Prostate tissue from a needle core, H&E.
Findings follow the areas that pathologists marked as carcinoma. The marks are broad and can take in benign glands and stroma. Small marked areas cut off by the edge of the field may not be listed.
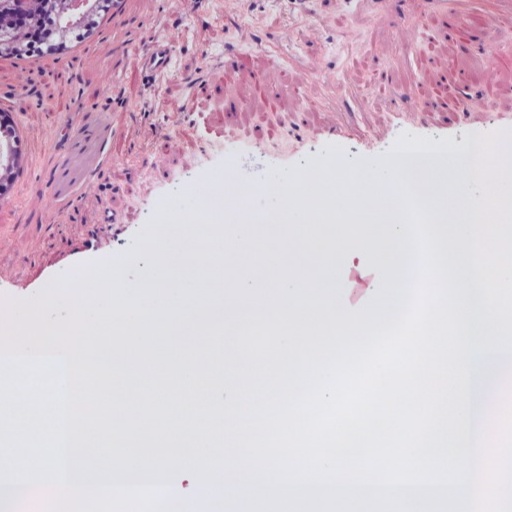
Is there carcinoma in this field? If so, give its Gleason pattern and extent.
Yes: adenocarcinoma of the prostate, Gleason patterns 4 and 3.
Pattern 4 in about 5% and pattern 3 in under 5% of the tissue.